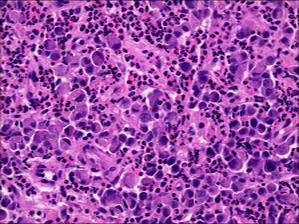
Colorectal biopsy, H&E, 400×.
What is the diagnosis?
Adenocarcinoma.